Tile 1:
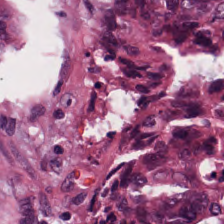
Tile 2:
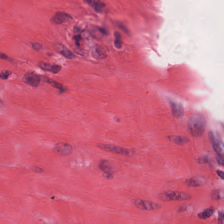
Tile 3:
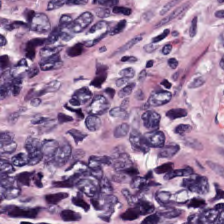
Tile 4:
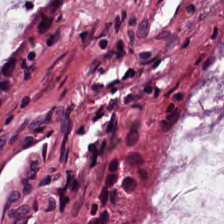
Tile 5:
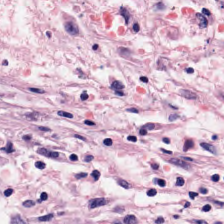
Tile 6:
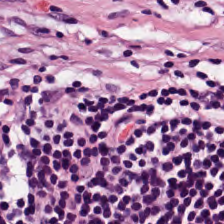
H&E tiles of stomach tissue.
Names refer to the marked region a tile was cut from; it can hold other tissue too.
Tile 1: tumor epithelium.
Tile 2: smooth muscle.
Tile 3: tumor epithelium.
Tile 4: stroma.
Tile 5: stroma.
Tile 6: lymphocyte aggregate.